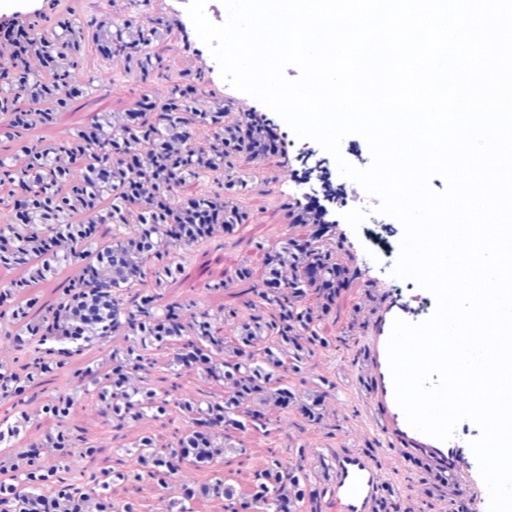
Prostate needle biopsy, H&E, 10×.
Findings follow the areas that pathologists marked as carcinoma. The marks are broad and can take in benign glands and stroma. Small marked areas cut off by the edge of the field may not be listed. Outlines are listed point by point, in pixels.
Adenocarcinoma of the prostate, Gleason pattern 5 in under 5% of the tissue.
Pattern 5:
130,204 118,196 97,211 91,213 85,220 79,220 56,228 46,238 31,246 23,246 14,252 10,249 5,237 0,235 0,267 6,272 13,272 19,267 36,261 43,256 45,257 36,264 17,273 2,285 0,306 4,305 5,302 10,304 6,307 4,321 12,325 19,324 37,305 38,298 36,296 22,298 17,301 17,296 34,286 51,282 60,274 66,273 94,255 99,248 96,239 91,240 81,250 78,247 87,238 92,237 102,225 117,234 125,236 140,232 142,229 141,224